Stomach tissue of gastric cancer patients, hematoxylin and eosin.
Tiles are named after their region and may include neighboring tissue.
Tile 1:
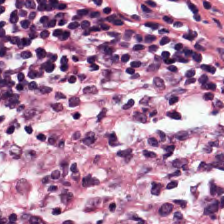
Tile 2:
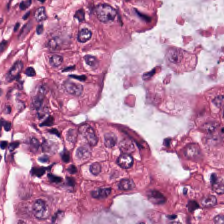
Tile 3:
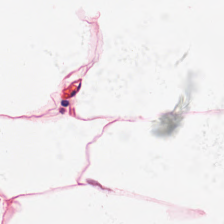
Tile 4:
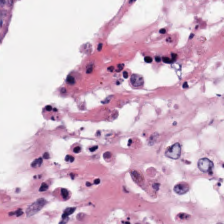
Tile 1: lymphocyte aggregate.
Tile 2: tumor epithelium.
Tile 3: adipose tissue.
Tile 4: debris.